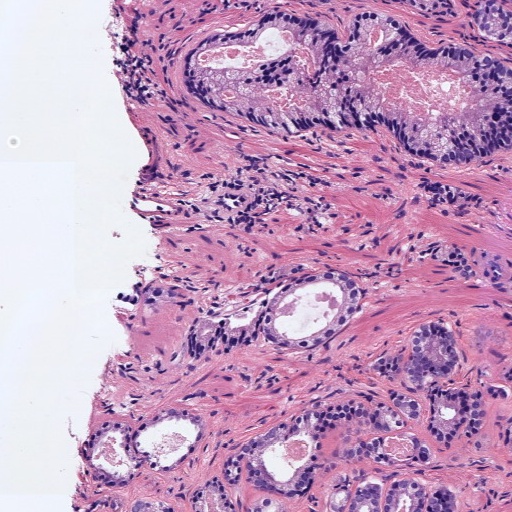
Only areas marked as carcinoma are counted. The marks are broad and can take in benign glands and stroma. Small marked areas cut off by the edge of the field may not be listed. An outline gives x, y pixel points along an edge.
Prostate biopsy, hematoxylin and eosin, 10×.
Adenocarcinoma, Gleason pattern 3 in about 25% of the tissue.
Pattern 3:
(511, 344) (482, 343) (424, 306) (335, 375) (257, 413) (196, 473) (149, 479) (122, 511) (492, 511) (511, 498)